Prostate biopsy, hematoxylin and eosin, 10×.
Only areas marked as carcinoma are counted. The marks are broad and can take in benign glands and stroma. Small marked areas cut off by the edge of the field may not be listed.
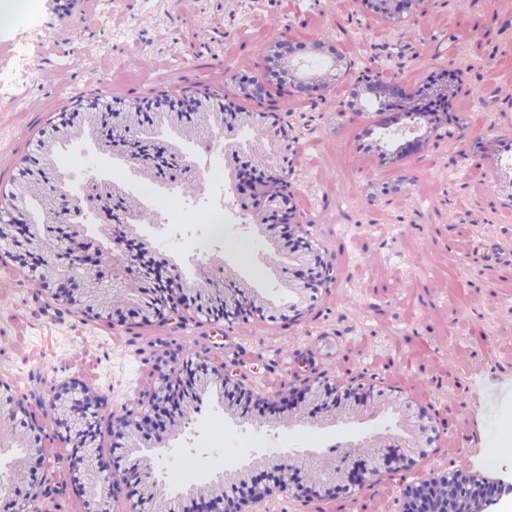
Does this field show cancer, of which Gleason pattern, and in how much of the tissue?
Yes: prostatic adenocarcinoma, Gleason pattern 3.
Pattern 3 in about 5% of the tissue.